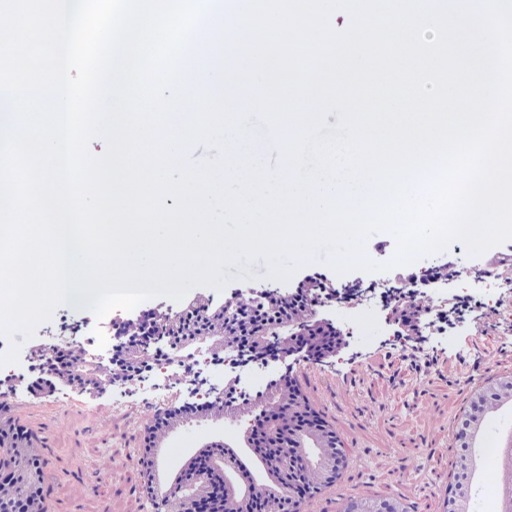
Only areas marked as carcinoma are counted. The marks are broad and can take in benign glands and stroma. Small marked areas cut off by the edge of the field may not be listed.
H&E section of a prostate core biopsy.
Adenocarcinoma of the prostate, Gleason pattern 4 in about 35% of the tissue.
Cribriform glands are present.